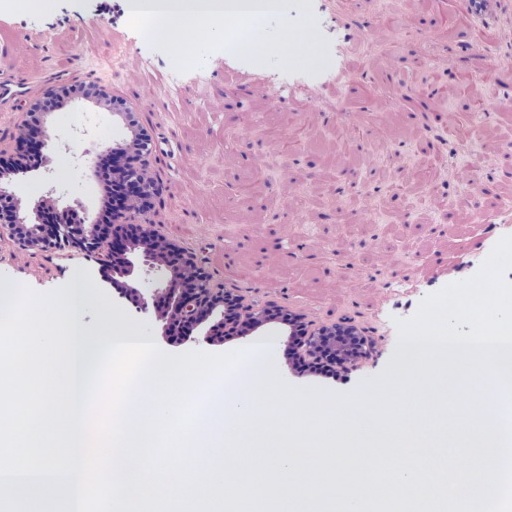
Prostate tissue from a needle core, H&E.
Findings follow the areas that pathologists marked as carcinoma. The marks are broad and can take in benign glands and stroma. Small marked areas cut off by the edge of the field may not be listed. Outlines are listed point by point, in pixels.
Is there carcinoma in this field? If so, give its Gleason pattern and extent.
Benign prostatic tissue; no carcinoma.